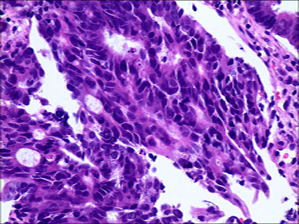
Endoscopic biopsy of the large bowel, hematoxylin and eosin.
The findings are those of colorectal adenocarcinoma.